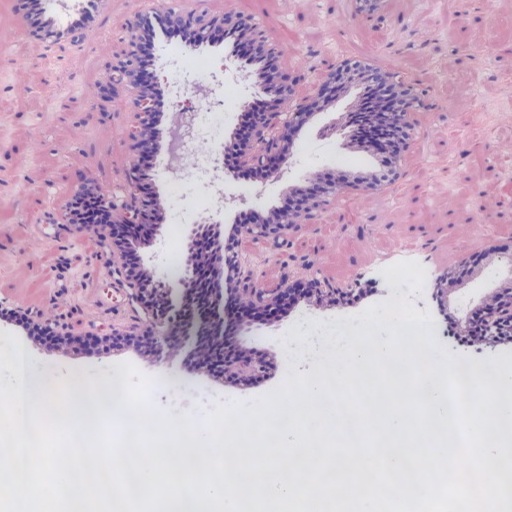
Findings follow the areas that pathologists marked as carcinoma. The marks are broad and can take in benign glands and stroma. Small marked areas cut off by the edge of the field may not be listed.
H&E section of a prostate core biopsy.
Benign prostatic tissue; no carcinoma.